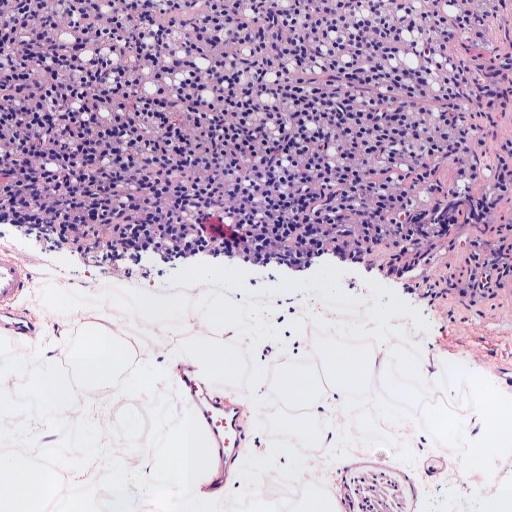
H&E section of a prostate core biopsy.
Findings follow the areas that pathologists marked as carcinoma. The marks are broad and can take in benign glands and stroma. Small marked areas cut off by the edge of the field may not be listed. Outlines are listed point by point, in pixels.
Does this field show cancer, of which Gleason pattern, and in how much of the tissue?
Yes: adenocarcinoma, Gleason pattern 4.
Pattern 4 in about 85% of the tissue.
Pattern 4:
0,0 0,210 156,249 398,254 511,314 511,0